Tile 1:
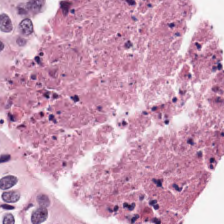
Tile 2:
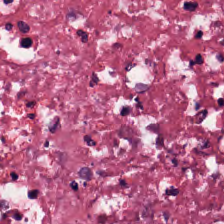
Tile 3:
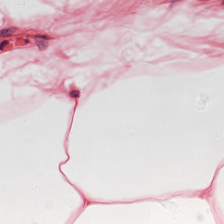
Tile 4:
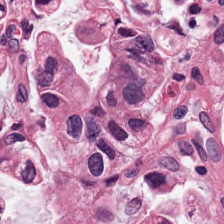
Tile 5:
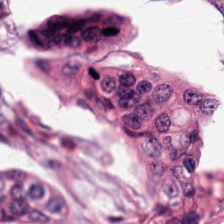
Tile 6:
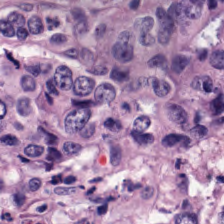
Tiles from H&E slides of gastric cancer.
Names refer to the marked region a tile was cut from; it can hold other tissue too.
Tile 1: debris.
Tile 2: debris.
Tile 3: adipose tissue.
Tile 4: tumor epithelium.
Tile 5: tumor epithelium.
Tile 6: tumor epithelium.